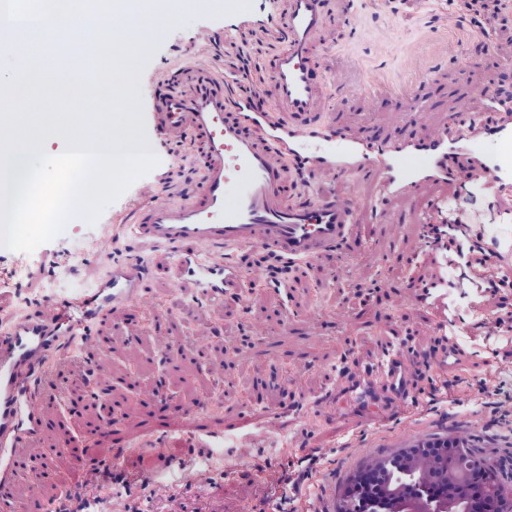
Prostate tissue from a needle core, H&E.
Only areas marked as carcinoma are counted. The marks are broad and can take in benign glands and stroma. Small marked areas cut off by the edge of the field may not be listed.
Diagnosis: adenocarcinoma of the prostate
Gleason pattern 4: under 5% of the tissue